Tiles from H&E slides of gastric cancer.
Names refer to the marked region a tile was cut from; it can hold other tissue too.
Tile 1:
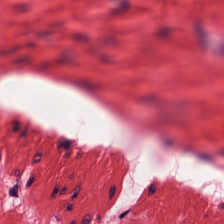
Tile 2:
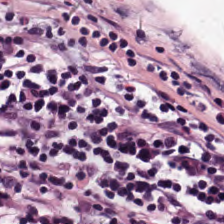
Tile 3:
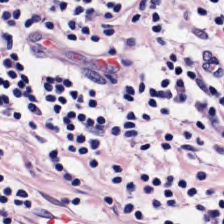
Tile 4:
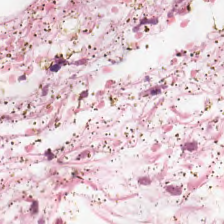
Tile 1: smooth muscle.
Tile 2: lymphocyte aggregate.
Tile 3: lymphocyte aggregate.
Tile 4: debris.